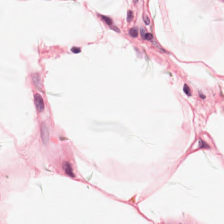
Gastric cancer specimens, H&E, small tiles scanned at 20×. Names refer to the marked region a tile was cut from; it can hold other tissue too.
Region of adipose tissue.
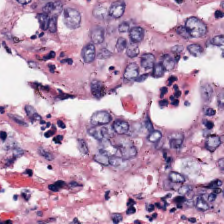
Region of tumor epithelium.
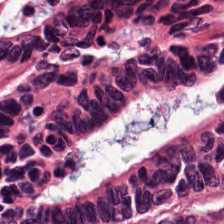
Region of tumor epithelium.
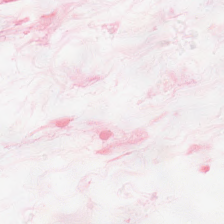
Region of mucin.